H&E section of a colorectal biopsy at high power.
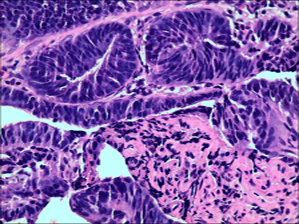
Diagnosis: colorectal adenocarcinoma.